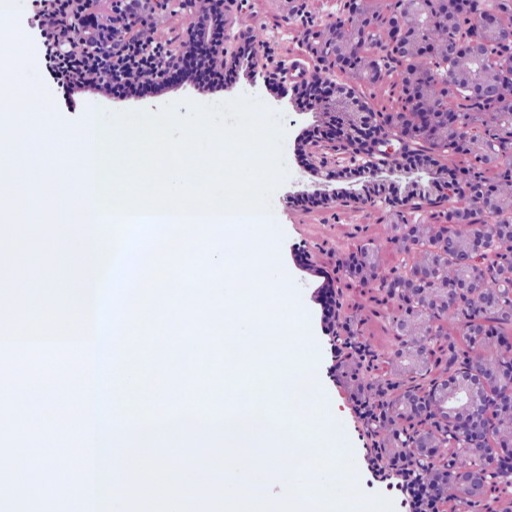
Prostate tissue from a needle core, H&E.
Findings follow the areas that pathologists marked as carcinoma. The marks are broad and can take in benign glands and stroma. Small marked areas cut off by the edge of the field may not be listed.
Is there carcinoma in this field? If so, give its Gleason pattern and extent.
Yes: adenocarcinoma, Gleason pattern 4.
Pattern 4 in about 65% of the tissue.
No cribriform glands.